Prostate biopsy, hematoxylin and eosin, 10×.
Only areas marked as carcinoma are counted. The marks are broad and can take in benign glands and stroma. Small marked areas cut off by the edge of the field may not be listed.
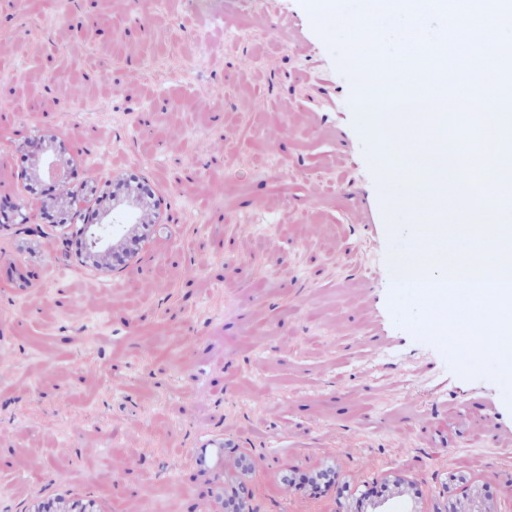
Prostatic adenocarcinoma, Gleason pattern 3 in under 5% of the tissue.